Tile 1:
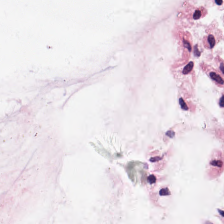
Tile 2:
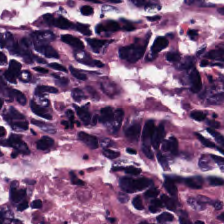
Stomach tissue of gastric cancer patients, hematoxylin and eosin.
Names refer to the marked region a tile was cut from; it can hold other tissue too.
Tile 1: mucin.
Tile 2: tumor epithelium.